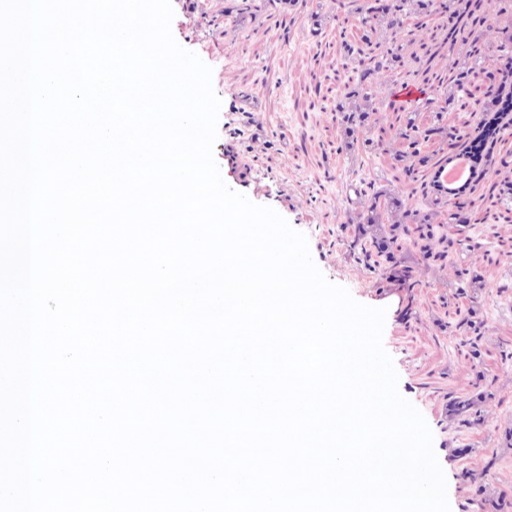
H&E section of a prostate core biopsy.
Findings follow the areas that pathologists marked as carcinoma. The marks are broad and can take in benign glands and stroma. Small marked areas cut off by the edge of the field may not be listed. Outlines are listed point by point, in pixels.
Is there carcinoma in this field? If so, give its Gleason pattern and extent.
Yes: adenocarcinoma, Gleason pattern 5.
Pattern 5 in about 55% of the tissue.
Pattern 5:
175,0 203,42 257,72 312,131 413,176 464,139 511,31 511,0
511,243 491,253 471,278 445,334 430,392 453,511 511,511